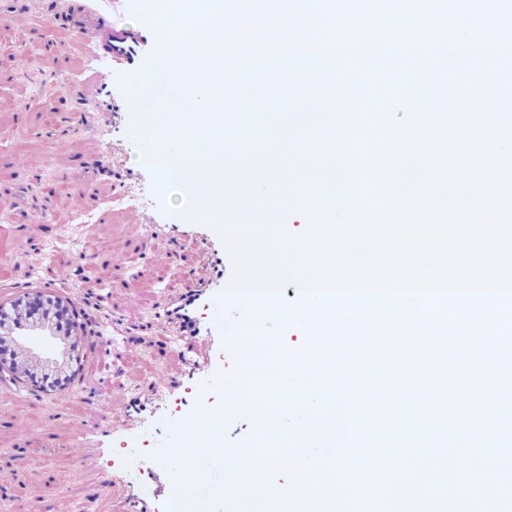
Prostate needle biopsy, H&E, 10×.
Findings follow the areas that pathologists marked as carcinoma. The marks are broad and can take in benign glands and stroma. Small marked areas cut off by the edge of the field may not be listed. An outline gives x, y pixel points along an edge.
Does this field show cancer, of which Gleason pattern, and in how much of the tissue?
No carcinoma. Benign prostate.